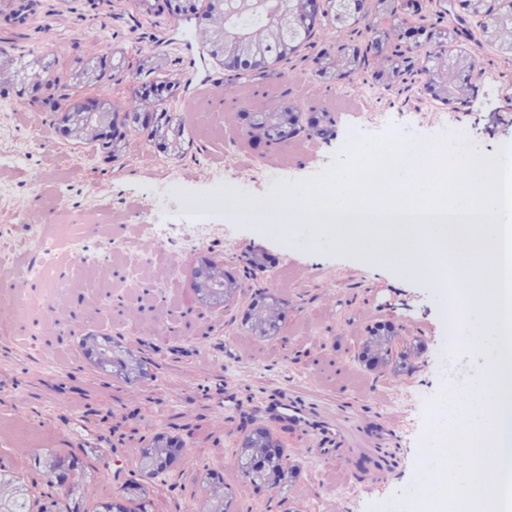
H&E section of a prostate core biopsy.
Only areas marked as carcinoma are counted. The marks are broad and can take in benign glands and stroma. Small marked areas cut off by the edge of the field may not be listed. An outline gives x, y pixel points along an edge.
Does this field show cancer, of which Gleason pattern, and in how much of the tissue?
Yes: adenocarcinoma of the prostate, Gleason patterns 4 and 3.
Pattern 4 in about 35% and pattern 3 in under 5% of the tissue.
Pattern 4:
(300, 469) (266, 423) (259, 423) (238, 440) (233, 466) (206, 466) (190, 494) (174, 494) (163, 479) (189, 449) (189, 440) (153, 431) (142, 417) (137, 390) (144, 379) (158, 376) (168, 357) (197, 356) (198, 329) (192, 329) (190, 341) (182, 347) (147, 340) (126, 345) (120, 339) (84, 335) (77, 337) (83, 362) (98, 378) (124, 393) (127, 418) (134, 430) (132, 439) (147, 442) (148, 447) (121, 465) (100, 444) (84, 445) (83, 449) (76, 440) (66, 437) (47, 442) (30, 468) (0, 465) (0, 511) (158, 511) (156, 492) (193, 511) (233, 511) (230, 476) (247, 484) (261, 501) (263, 511) (300, 511) (284, 502) (284, 496) (300, 478)
(0, 44) (0, 100) (20, 101) (57, 117) (52, 126) (54, 136) (94, 148) (105, 166) (120, 164) (128, 156) (130, 139) (137, 135) (158, 160) (179, 165) (213, 127) (213, 123) (190, 125) (170, 106) (188, 86) (169, 72) (175, 61) (166, 50) (133, 59) (128, 49) (72, 60) (66, 50) (55, 46) (17, 50)
(192, 261) (189, 280) (190, 297) (195, 308) (193, 327) (198, 327) (207, 315) (223, 314) (228, 315) (258, 344) (271, 342) (277, 337) (296, 337) (303, 342) (304, 338) (284, 322) (284, 307) (277, 297) (255, 292) (240, 299) (256, 275) (272, 264) (272, 258) (261, 247) (255, 245) (245, 250) (240, 264) (229, 271) (223, 270) (209, 257) (198, 257)
(337, 127) (333, 126) (334, 110) (325, 104) (315, 107) (300, 103) (279, 104) (259, 110) (236, 107) (233, 116) (238, 121) (228, 122) (239, 125) (245, 132) (249, 152) (256, 152) (263, 144) (285, 143) (309, 136) (329, 144)
(313, 71) (324, 81) (350, 79) (373, 63) (379, 88) (420, 75) (437, 107) (461, 109) (478, 99) (478, 62) (489, 56) (511, 58) (511, 0) (450, 0) (459, 20) (478, 39) (483, 52) (479, 55) (454, 42) (445, 25) (424, 21) (415, 0) (375, 0) (370, 7) (367, 0) (332, 0) (330, 24) (349, 30) (324, 47)
(432, 345) (425, 344) (424, 335) (408, 318) (375, 321) (353, 350) (338, 356) (338, 360) (350, 363) (380, 385) (403, 387) (413, 385) (425, 373)
Pattern 3:
(160, 0) (167, 15) (189, 21) (209, 64) (229, 77) (266, 77) (288, 63) (317, 19) (315, 0)